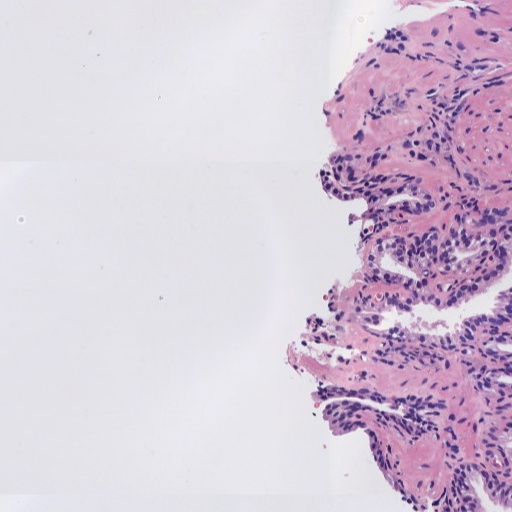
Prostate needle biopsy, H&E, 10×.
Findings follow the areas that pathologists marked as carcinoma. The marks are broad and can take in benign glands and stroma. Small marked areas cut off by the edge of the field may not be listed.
No carcinoma. Benign prostate.